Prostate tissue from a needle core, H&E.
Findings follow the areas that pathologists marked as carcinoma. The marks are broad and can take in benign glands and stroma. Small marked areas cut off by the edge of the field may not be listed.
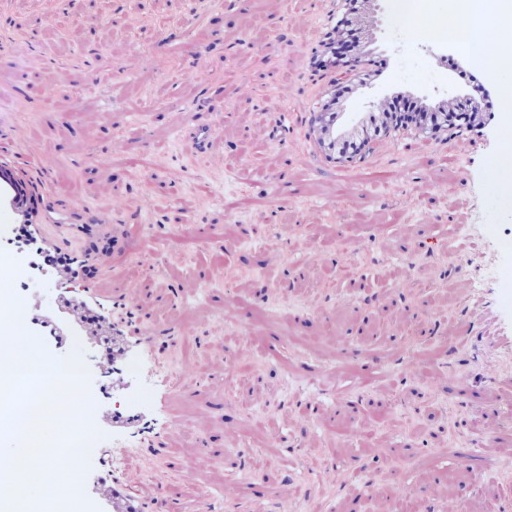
No carcinoma. Benign prostate.